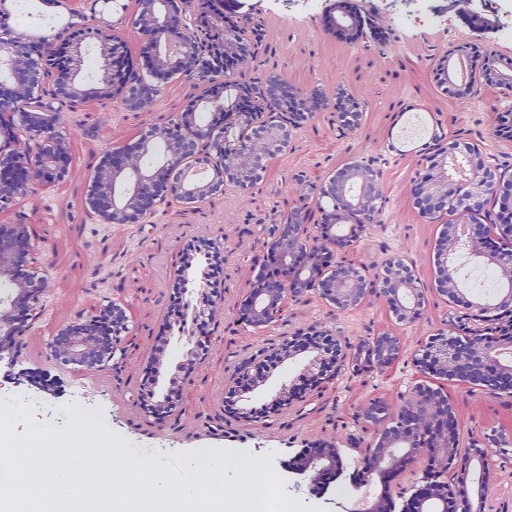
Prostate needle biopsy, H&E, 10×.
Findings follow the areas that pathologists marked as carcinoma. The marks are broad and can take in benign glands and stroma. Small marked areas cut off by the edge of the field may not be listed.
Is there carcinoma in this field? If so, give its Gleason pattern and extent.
Yes: prostatic adenocarcinoma, Gleason pattern 3.
Pattern 3 in nearly all of the tissue.